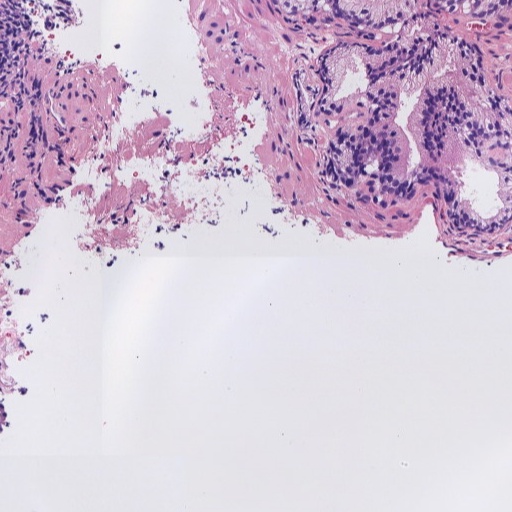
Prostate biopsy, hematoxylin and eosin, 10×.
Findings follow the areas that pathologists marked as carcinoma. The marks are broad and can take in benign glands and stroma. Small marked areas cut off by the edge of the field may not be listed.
Benign prostatic tissue; no carcinoma.